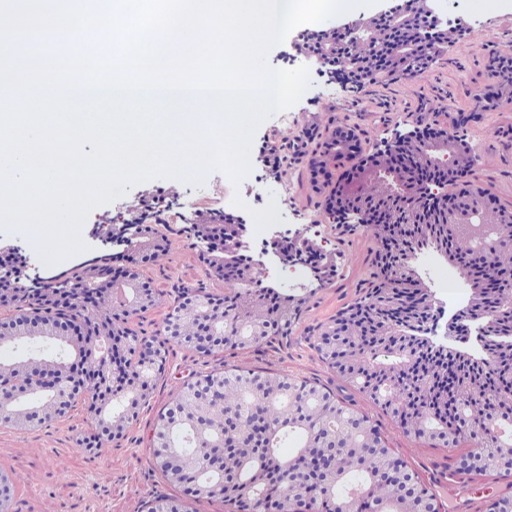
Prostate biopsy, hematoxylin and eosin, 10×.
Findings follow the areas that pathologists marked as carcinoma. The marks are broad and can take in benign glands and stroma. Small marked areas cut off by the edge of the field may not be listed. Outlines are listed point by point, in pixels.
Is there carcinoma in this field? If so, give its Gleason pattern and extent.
Yes: adenocarcinoma, Gleason pattern 4.
Pattern 4 in about 85% of the tissue.
Cribriform glands are present.
Pattern 4:
(511, 43) (482, 42) (475, 86) (447, 97) (417, 83) (473, 31) (432, 1) (310, 41) (344, 70) (345, 97) (265, 154) (339, 285) (293, 302) (227, 283) (211, 259) (248, 239) (245, 219) (197, 213) (197, 270) (156, 324) (174, 374) (151, 404) (164, 270) (183, 253) (170, 232) (137, 261) (33, 288) (0, 278) (0, 349) (69, 348) (0, 359) (0, 511) (20, 493) (7, 447) (53, 439) (95, 464) (131, 449) (140, 482) (118, 511) (511, 511); excluding (409, 87) (408, 97) (414, 112) (424, 117) (406, 124) (389, 134) (383, 135) (376, 140) (370, 140) (368, 137) (371, 119) (369, 111) (374, 102) (382, 97)